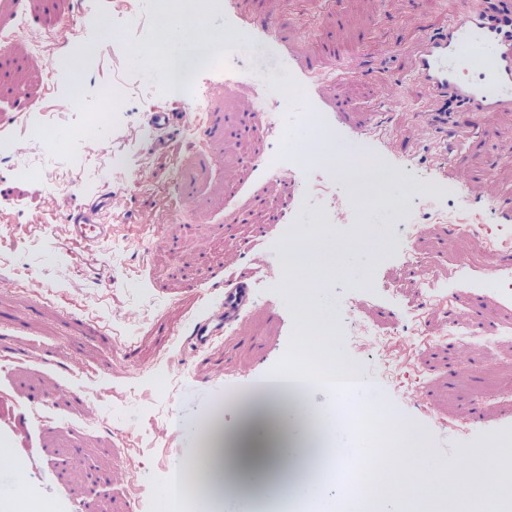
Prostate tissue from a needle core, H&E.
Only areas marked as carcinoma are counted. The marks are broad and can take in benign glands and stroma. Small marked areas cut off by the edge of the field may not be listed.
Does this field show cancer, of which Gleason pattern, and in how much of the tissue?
No carcinoma. Benign prostate.